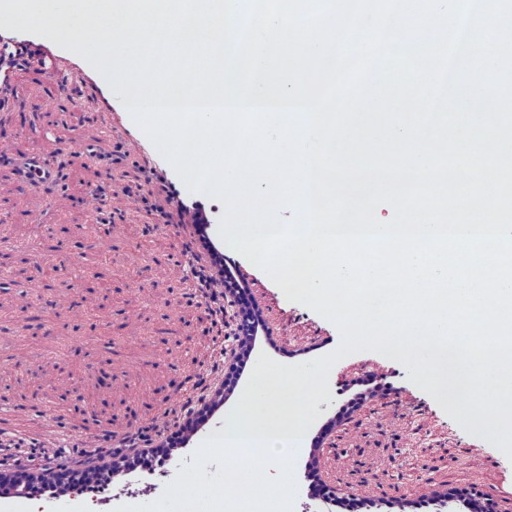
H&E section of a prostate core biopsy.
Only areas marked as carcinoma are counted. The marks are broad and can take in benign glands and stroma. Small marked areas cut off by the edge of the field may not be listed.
No carcinoma. Benign prostate.